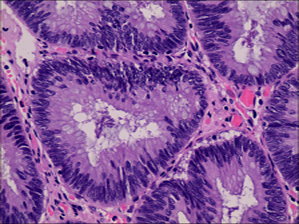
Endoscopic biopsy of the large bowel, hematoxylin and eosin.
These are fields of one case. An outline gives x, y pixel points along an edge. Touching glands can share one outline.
Glands in the picture above:
0,85 0,223 37,223 44,210 40,181
7,0 30,28 53,41 167,53 182,43 185,17 179,0
191,72 56,60 33,76 29,112 65,181 99,200 123,198 148,183 202,115 204,88
282,193 258,148 235,136 233,145 193,150 188,169 162,182 135,216 138,223 277,223 284,219
187,0 204,31 202,47 235,82 273,81 298,62 298,0
292,78 274,91 264,118 271,158 283,177 298,185 298,80
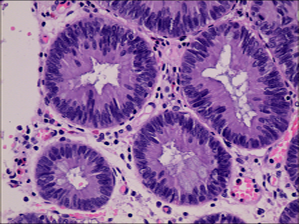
Glands in the picture above:
11,223 73,223 68,222 65,219 59,219 57,221 49,221 43,216 37,217 32,213 20,214 16,218 13,219
52,148 48,157 40,159 35,172 41,195 61,199 69,208 88,210 102,205 112,191 114,178 99,153 75,145
80,22 62,32 47,56 47,97 63,116 110,123 147,94 143,88 153,82 154,55 128,30
106,0 114,9 138,17 148,29 167,29 175,36 198,28 209,18 221,17 235,3 234,0
139,132 134,142 143,183 155,193 196,204 216,196 224,186 229,155 191,119 164,113
200,32 182,55 182,93 228,140 265,147 287,125 289,105 270,59 237,23
195,221 195,223 244,223 239,218 220,214 210,214
252,0 259,32 266,45 278,51 277,56 295,85 298,82 298,0
298,199 292,201 290,205 284,209 279,218 280,223 298,223
295,136 290,141 285,168 295,185 298,186 298,136
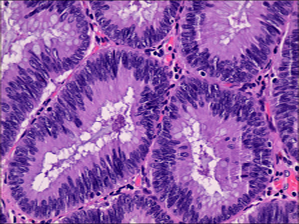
Glands in the picture above:
74,0 0,0 2,155 48,72 72,68 88,45 87,22
130,52 101,54 47,104 9,165 23,211 58,212 136,168 159,115 165,75
172,221 153,201 138,195 119,194 118,201 107,214 98,209 79,211 67,218 66,223 172,223
89,0 102,29 117,44 131,42 139,48 166,34 180,1
191,78 171,98 160,127 152,182 168,206 177,202 186,223 220,223 264,186 270,144 252,118 251,101
188,61 224,80 249,79 260,70 291,0 192,0 182,29
298,203 291,201 282,207 266,204 255,217 250,217 250,223 298,223
295,30 286,40 275,95 280,98 275,104 275,124 290,153 298,160 298,30
Impression: low-grade dysplasia (intraepithelial neoplasia).